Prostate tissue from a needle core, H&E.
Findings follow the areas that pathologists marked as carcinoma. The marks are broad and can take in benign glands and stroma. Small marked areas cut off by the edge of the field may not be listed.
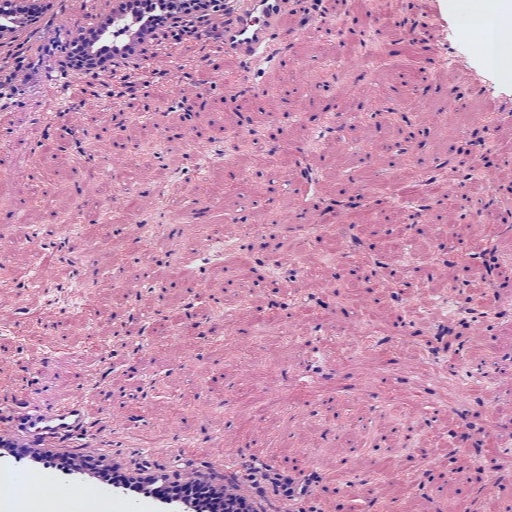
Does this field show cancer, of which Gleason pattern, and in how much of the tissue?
Benign prostatic tissue; no carcinoma.